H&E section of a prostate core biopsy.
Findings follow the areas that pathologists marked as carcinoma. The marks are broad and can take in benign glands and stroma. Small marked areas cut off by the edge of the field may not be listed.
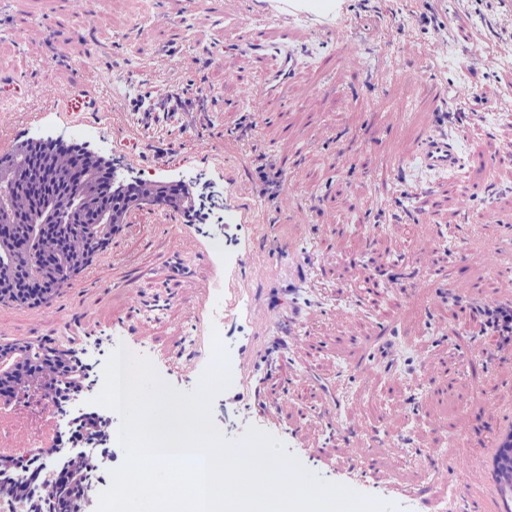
Diagnosis: prostatic adenocarcinoma
Gleason pattern 4: about 20% of the tissue
Cribriform glands are present.